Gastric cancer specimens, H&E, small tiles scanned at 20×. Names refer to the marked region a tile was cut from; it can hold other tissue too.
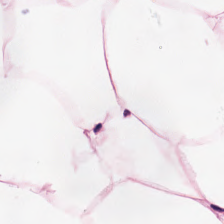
Region of adipose tissue.
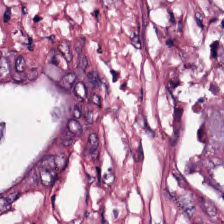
Region of tumor epithelium.